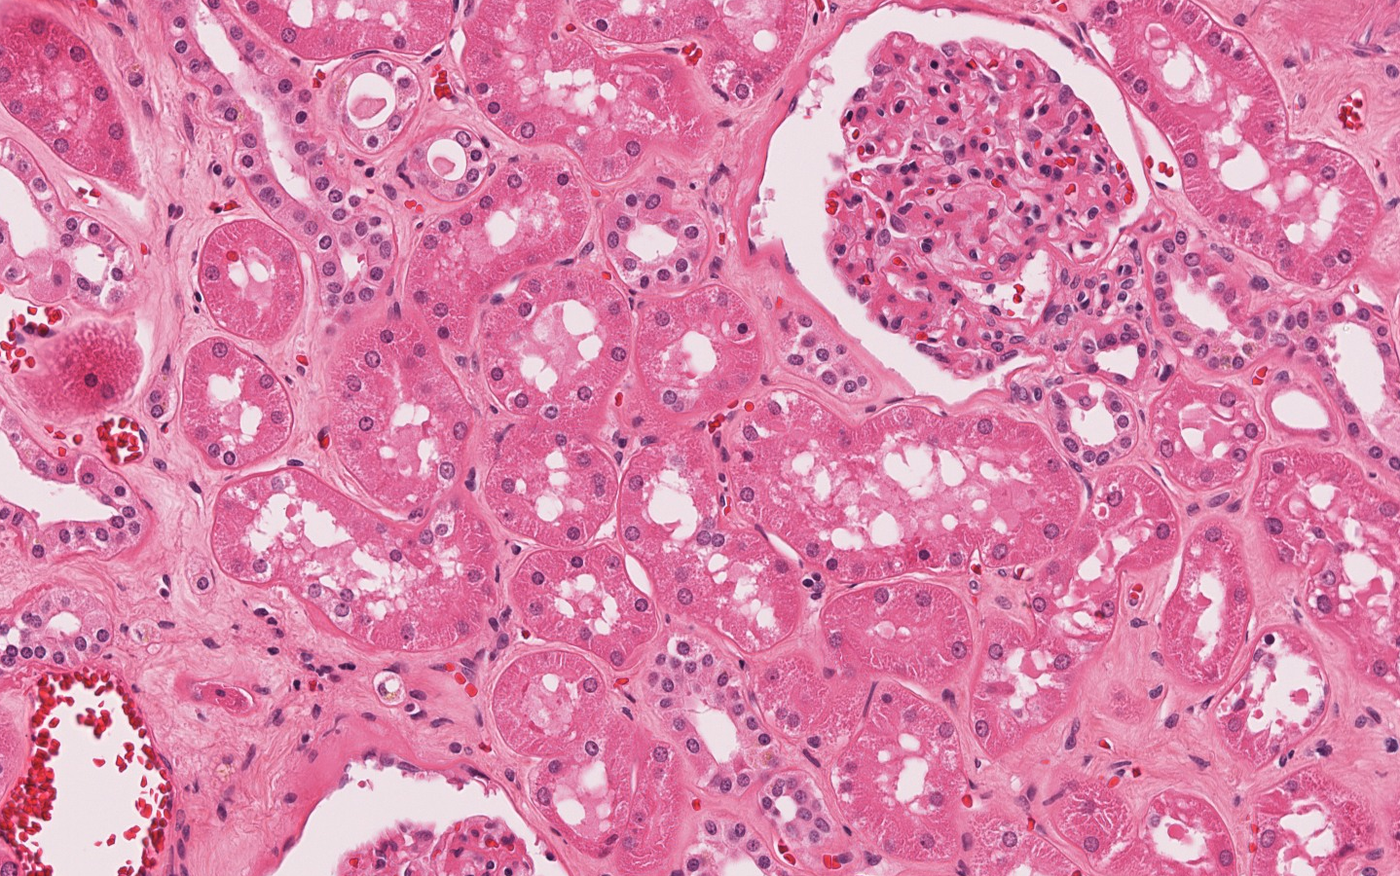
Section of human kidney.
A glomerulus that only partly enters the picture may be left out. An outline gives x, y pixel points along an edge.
Normal glomerulus: (253, 874) (583, 875) (478, 766) (398, 755) (315, 773) (261, 833) (cut by the edge)
Normal glomerulus: (745, 114) (739, 269) (869, 435) (1075, 419) (1199, 249) (1131, 52) (925, 11)
2 glomeruli, none sclerosed.